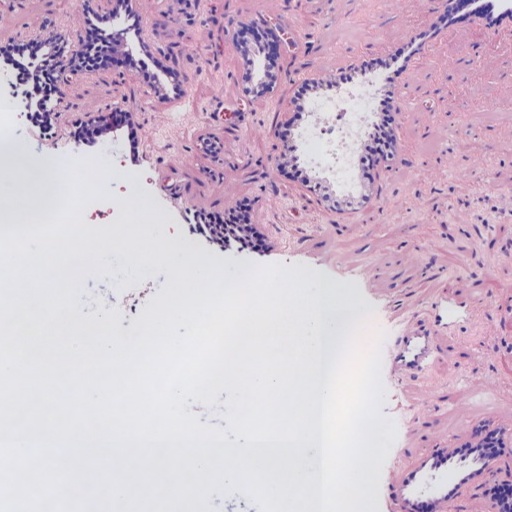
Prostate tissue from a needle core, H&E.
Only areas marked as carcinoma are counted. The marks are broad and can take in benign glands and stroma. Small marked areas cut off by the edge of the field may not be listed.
Benign prostatic tissue; no carcinoma.